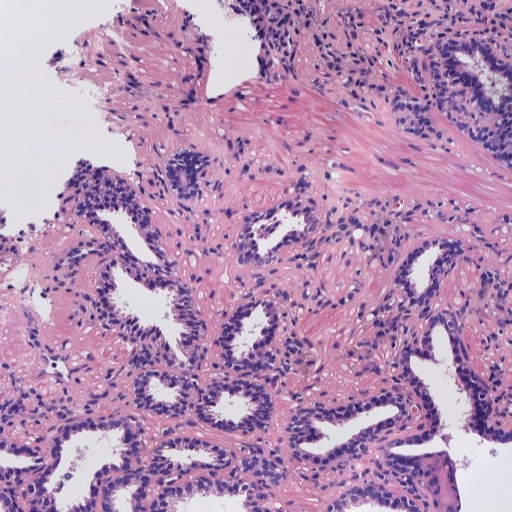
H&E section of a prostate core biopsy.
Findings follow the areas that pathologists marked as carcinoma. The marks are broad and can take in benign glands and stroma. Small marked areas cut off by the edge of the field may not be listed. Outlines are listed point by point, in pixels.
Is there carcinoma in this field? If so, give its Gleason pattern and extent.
Benign prostatic tissue; no carcinoma.